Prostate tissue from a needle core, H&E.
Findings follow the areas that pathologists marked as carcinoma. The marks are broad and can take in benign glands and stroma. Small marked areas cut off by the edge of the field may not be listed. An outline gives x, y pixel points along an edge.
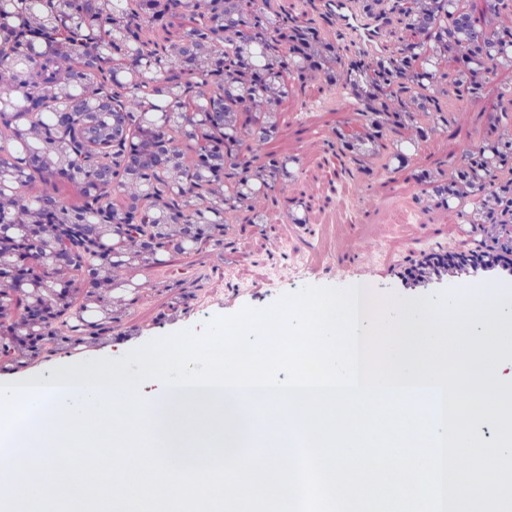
Diagnosis: adenocarcinoma
Gleason pattern 4: about 85% of the tissue
Pattern 4:
0,0 0,364 171,318 257,234 314,254 325,202 287,184 310,162 268,148 353,60 356,34 318,0
379,0 401,18 393,46 351,71 352,113 321,116 327,146 353,180 395,194 401,217 511,254 511,0